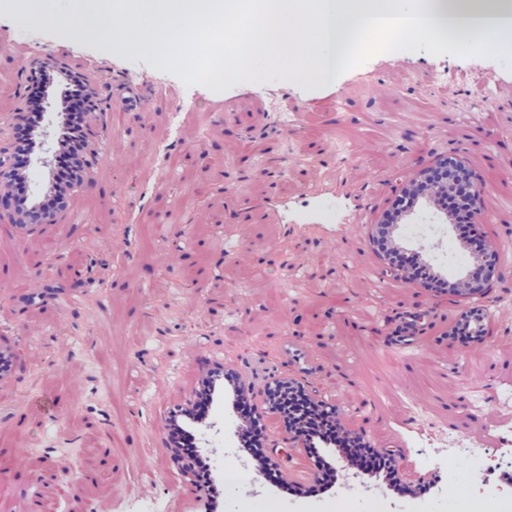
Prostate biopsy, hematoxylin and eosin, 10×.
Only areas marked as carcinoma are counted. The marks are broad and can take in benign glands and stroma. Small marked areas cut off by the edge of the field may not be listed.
Benign prostatic tissue; no carcinoma.